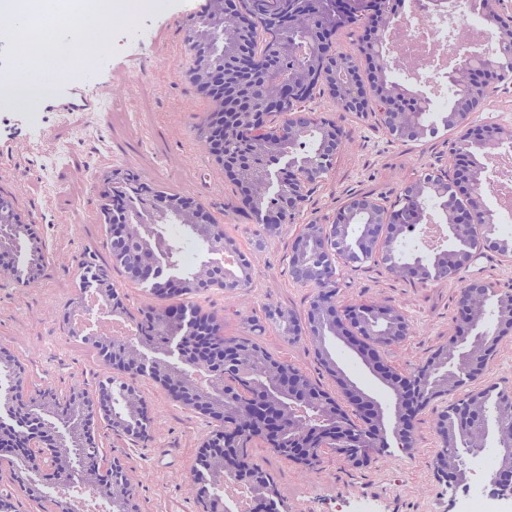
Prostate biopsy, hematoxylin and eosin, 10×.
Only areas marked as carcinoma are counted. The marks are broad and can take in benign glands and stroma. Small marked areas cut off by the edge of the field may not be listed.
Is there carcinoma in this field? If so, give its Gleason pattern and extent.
Yes: adenocarcinoma, Gleason pattern 3.
Pattern 3 in nearly all of the tissue.